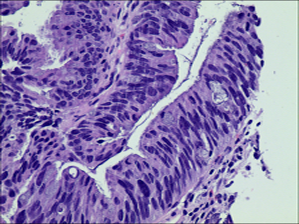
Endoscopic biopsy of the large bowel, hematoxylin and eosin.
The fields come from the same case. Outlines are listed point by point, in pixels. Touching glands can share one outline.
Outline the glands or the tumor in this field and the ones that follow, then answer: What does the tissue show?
Epithelium in the picture above:
(0, 27) (0, 223) (152, 223) (239, 130) (262, 65) (259, 19) (234, 0) (62, 0) (50, 29) (69, 60) (51, 70) (33, 35)
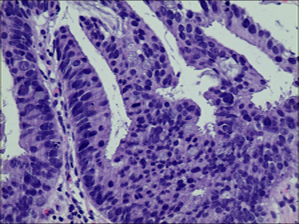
Epithelium in the picture above:
(57, 0) (0, 0) (0, 223) (20, 223) (36, 189) (50, 189) (59, 174) (53, 112) (26, 22) (57, 11)
(55, 32) (92, 223) (298, 223) (298, 57) (249, 11) (101, 0) (122, 19) (121, 38) (80, 16) (131, 120) (110, 159) (103, 87) (67, 28)
High-grade intraepithelial neoplasia.